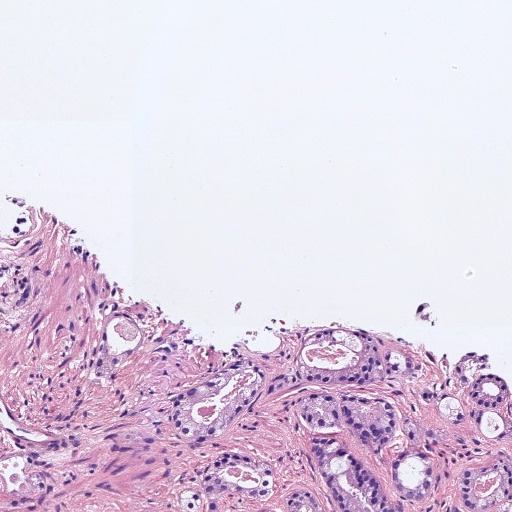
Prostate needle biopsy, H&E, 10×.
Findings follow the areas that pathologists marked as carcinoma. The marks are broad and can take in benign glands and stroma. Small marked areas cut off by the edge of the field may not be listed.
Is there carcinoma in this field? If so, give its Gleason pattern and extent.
Yes: adenocarcinoma of the prostate, Gleason pattern 3.
Pattern 3 in about 30% of the tissue.